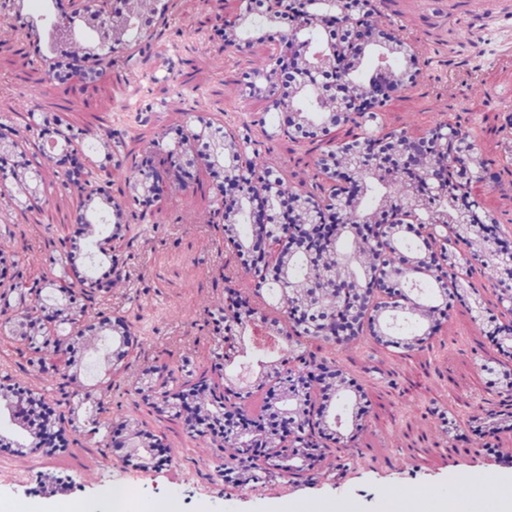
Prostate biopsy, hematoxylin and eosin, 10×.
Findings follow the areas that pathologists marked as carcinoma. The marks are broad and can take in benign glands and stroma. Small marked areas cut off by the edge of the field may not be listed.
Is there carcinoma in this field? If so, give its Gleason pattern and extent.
Yes: prostatic adenocarcinoma, Gleason pattern 4.
Pattern 4 in about 85% of the tissue.
No cribriform glands.